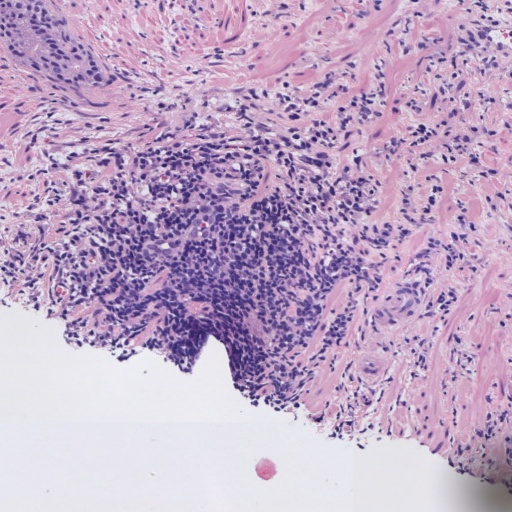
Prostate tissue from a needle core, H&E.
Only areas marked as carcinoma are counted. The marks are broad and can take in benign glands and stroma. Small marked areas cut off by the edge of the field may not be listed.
Adenocarcinoma of the prostate, Gleason pattern 3 in about 5% of the tissue.